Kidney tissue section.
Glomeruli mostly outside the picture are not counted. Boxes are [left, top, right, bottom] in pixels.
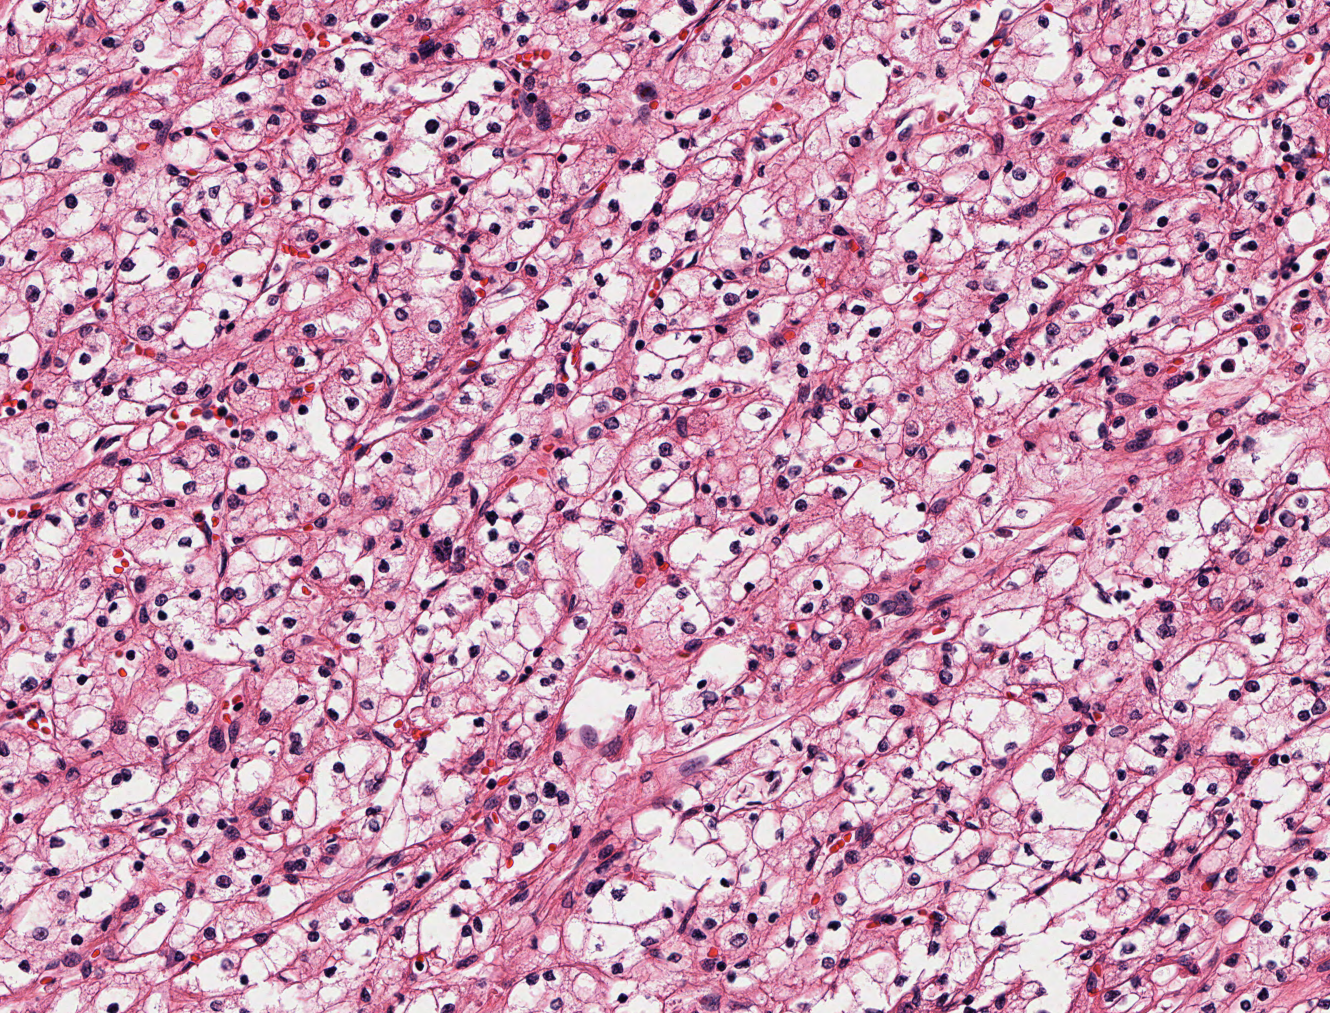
No glomeruli in this field.